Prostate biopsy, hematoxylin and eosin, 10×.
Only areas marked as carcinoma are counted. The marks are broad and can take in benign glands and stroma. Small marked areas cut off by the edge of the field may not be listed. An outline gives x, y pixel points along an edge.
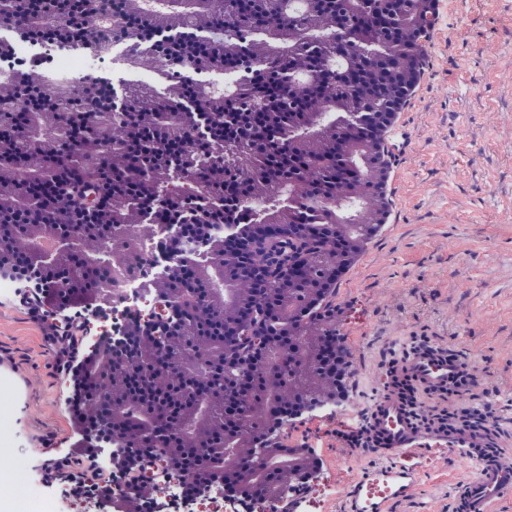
Adenocarcinoma, Gleason pattern 4 in about 60% of the tissue.
Cribriform glands are present.
Pattern 4:
0,0 0,28 171,85 0,65 0,274 47,312 98,318 78,354 78,433 120,481 165,473 189,506 220,490 230,511 293,511 320,467 276,437 349,397 349,339 316,302 384,224 439,0